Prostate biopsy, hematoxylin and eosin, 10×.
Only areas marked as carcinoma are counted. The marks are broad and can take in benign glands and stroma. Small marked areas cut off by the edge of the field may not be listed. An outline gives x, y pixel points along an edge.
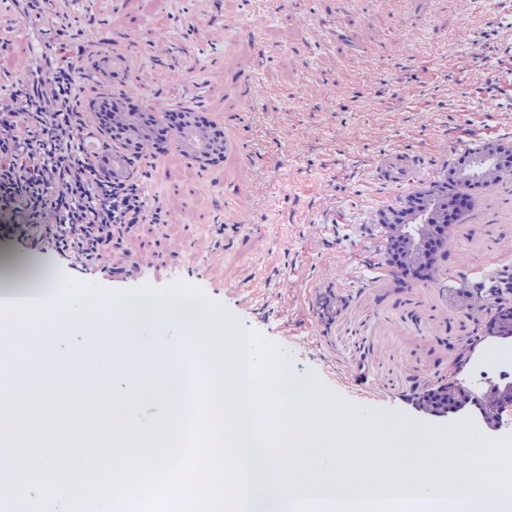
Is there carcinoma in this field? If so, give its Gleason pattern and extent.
Yes: adenocarcinoma, Gleason pattern 3.
Pattern 3 in about 25% of the tissue.
Pattern 3:
(6, 0) (20, 32) (58, 63) (77, 95) (91, 106) (107, 139) (130, 151) (163, 149) (192, 155) (209, 178) (244, 191) (330, 204) (381, 252) (384, 266) (392, 272) (415, 320) (417, 353) (408, 408) (434, 419) (476, 411) (483, 424) (511, 413) (511, 367) (481, 368) (477, 382) (467, 382) (467, 368) (474, 363) (480, 345) (511, 341) (511, 256) (497, 258) (465, 246) (468, 230) (485, 220) (511, 174) (511, 147) (506, 141) (487, 134) (456, 136) (413, 174) (372, 192) (348, 192) (269, 174) (237, 160) (224, 145) (215, 123) (196, 103) (161, 91) (146, 76) (120, 72) (103, 79) (83, 64) (64, 31) (39, 3)